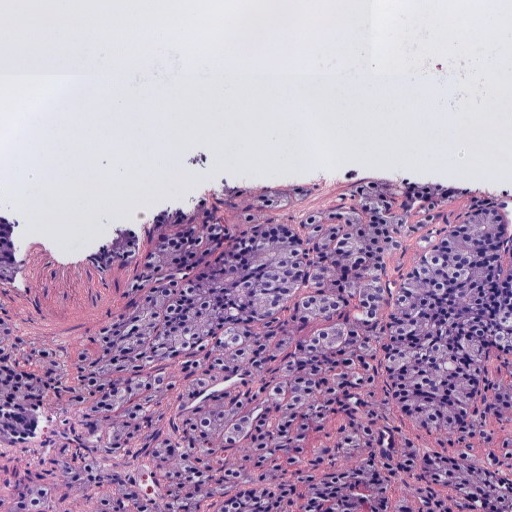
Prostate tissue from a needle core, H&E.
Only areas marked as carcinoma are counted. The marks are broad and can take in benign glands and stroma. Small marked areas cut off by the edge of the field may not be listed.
Adenocarcinoma, Gleason pattern 5 in nearly all of the tissue.